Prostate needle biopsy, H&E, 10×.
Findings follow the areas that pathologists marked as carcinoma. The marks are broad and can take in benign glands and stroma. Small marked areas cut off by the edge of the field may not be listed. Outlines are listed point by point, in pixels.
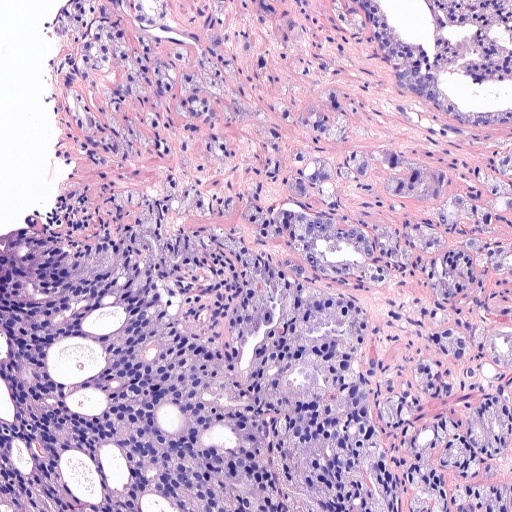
Adenocarcinoma of the prostate, Gleason pattern 4 in about 30% of the tissue.
There is a cribriform component.
Pattern 4:
(24, 237) (0, 270) (0, 511) (146, 511) (147, 499) (283, 511) (272, 438) (229, 353) (185, 330) (141, 246)
(345, 0) (379, 40) (381, 63) (404, 99) (414, 97) (458, 123) (511, 126) (511, 105) (462, 108) (442, 87) (443, 76) (463, 76) (477, 87) (511, 83) (511, 0) (420, 0) (429, 18) (429, 41) (405, 39) (390, 22) (383, 0)